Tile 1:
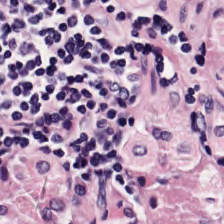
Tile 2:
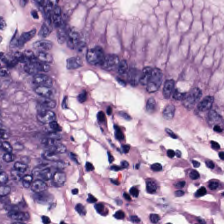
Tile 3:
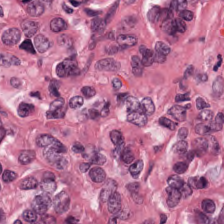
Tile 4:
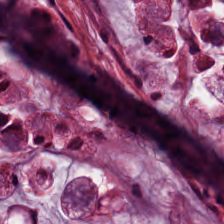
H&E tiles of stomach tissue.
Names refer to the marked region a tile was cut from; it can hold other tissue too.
Tile 1: lymphocyte aggregate.
Tile 2: normal gastric mucosa.
Tile 3: tumor epithelium.
Tile 4: tumor epithelium.